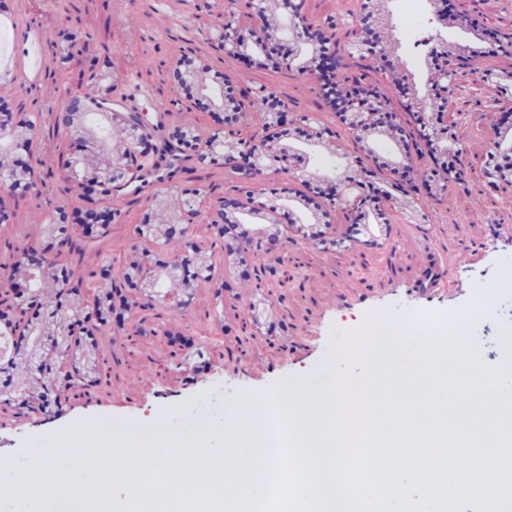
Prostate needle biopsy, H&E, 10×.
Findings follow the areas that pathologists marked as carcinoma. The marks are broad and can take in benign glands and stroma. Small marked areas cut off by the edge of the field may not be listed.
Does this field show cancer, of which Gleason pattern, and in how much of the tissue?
Yes: adenocarcinoma, Gleason pattern 4.
Pattern 4 in about 75% of the tissue.
Cribriform pattern: absent.